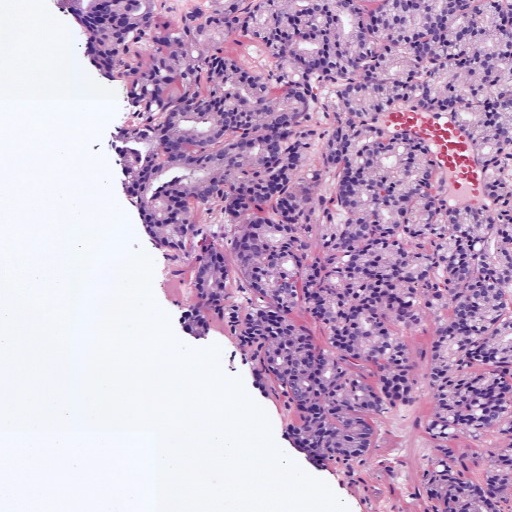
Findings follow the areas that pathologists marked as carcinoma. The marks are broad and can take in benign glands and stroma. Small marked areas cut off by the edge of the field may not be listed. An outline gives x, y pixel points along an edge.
Prostate needle biopsy, H&E, 10×.
Diagnosis: adenocarcinoma
Gleason pattern 4: nearly all of the tissue
Cribriform pattern: absent.
Pattern 4:
50,0 121,88 91,147 278,436 354,511 511,511 511,0